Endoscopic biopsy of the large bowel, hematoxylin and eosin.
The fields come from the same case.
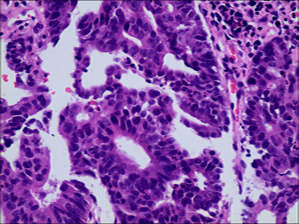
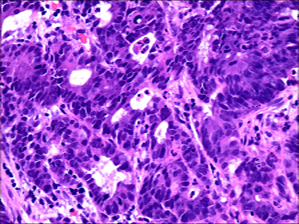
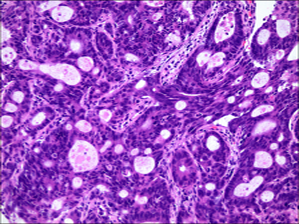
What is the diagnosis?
Colorectal adenocarcinoma.